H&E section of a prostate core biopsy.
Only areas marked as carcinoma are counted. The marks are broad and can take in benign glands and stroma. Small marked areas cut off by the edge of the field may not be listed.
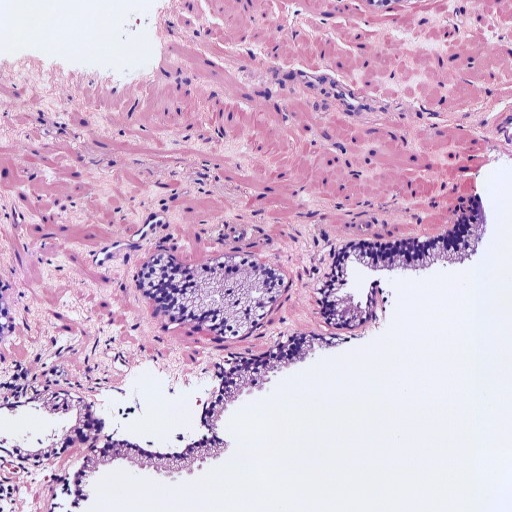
No carcinoma. Benign prostate.